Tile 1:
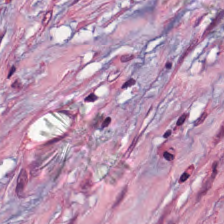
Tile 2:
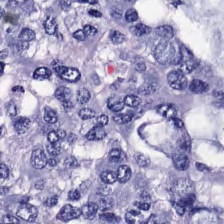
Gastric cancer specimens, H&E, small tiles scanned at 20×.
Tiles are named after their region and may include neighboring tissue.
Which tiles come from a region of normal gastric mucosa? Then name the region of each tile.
None of them.
Tile 1: stroma.
Tile 2: tumor epithelium.